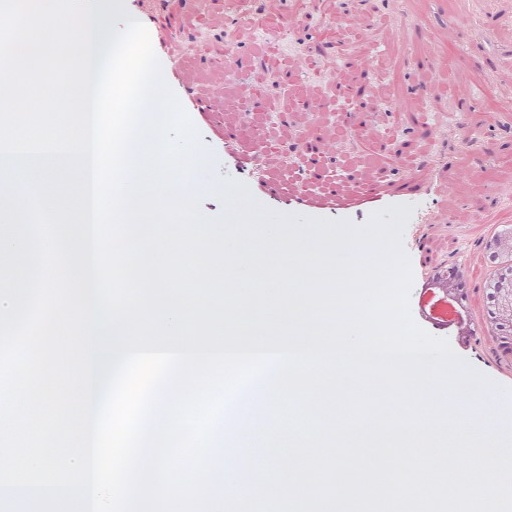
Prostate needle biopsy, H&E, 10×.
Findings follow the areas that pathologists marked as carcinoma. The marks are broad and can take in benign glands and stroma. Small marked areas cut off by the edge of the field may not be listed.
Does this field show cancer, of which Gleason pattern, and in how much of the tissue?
Yes: adenocarcinoma, Gleason patterns 4 and 3.
Pattern 4 in under 5% and pattern 3 in under 5% of the tissue.
No cribriform glands.